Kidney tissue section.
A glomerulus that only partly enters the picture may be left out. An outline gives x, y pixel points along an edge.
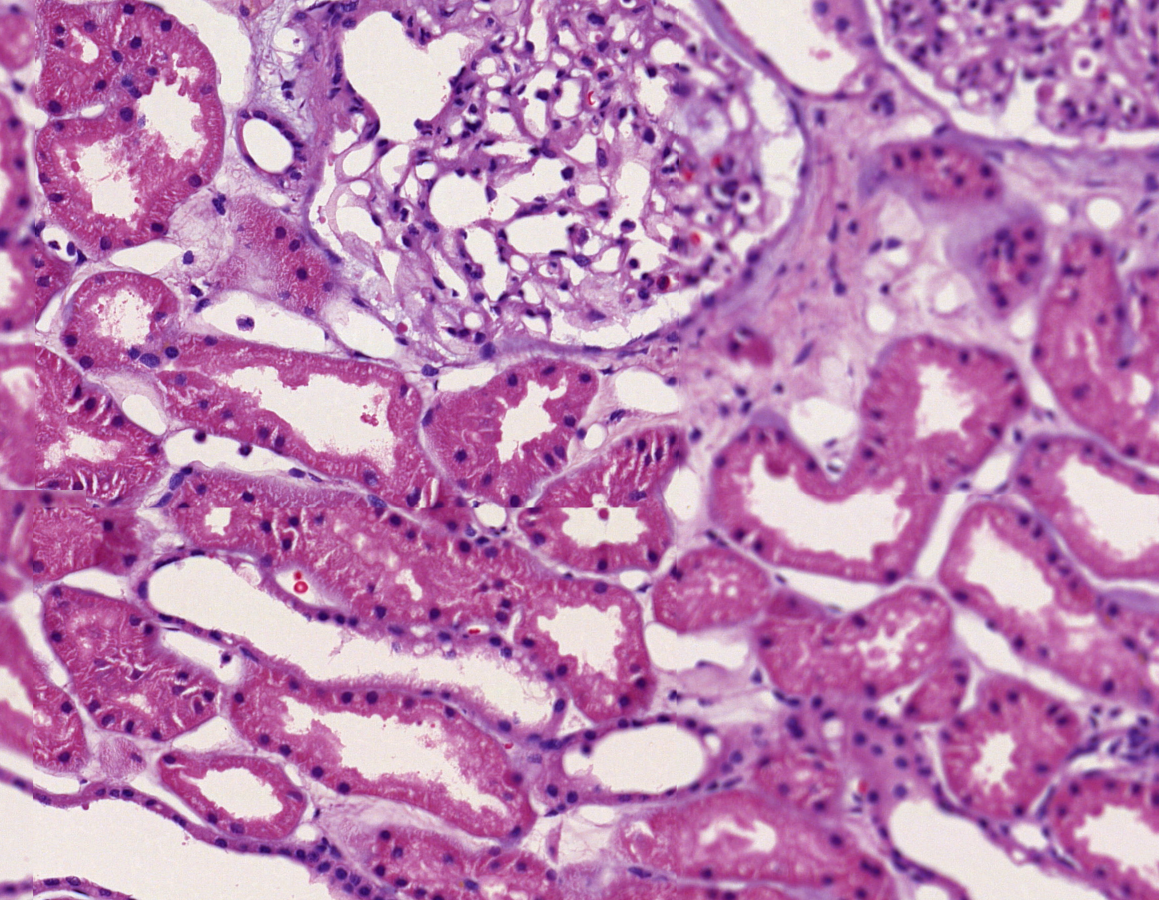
2 glomeruli, none sclerotic.
Non-sclerosed:
- 293,57 265,156 298,253 367,330 461,373 569,374 743,278 811,97 728,0 348,0 (cut by the edge)
- 859,0 948,142 1027,176 1113,178 1158,160 1158,0 (cut by the edge)